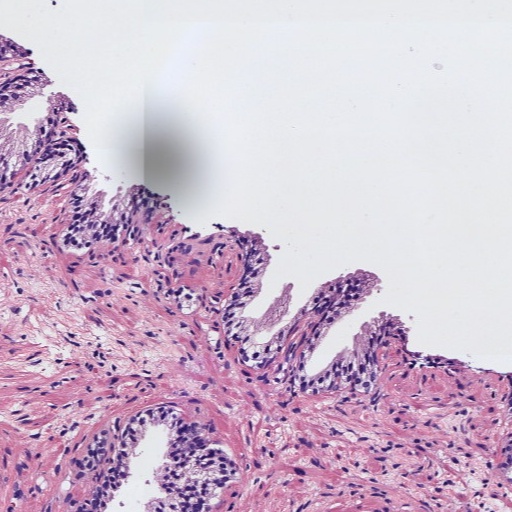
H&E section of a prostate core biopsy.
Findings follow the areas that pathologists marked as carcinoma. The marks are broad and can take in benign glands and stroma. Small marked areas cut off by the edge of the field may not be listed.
No carcinoma. Benign prostate.